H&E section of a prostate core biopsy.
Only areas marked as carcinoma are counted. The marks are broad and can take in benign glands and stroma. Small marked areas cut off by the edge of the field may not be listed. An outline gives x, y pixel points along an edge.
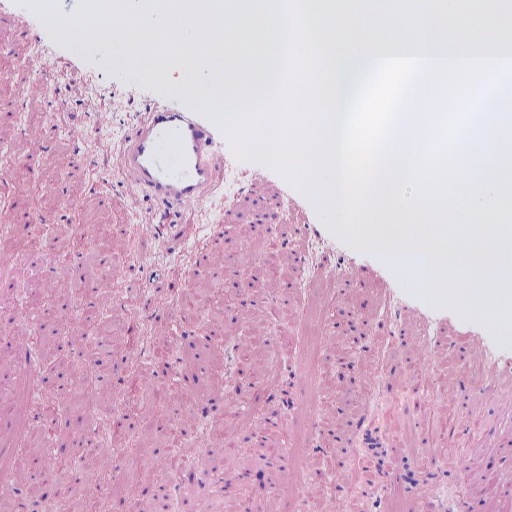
No carcinoma. Benign prostate.